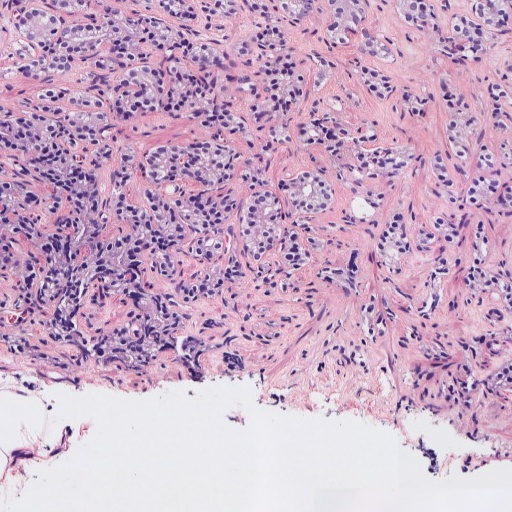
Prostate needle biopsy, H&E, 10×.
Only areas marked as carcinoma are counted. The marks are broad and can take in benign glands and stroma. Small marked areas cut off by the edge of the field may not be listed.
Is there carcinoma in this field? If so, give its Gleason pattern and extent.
Yes: prostatic adenocarcinoma, Gleason pattern 4.
Pattern 4 in nearly all of the tissue.
No cribriform glands.